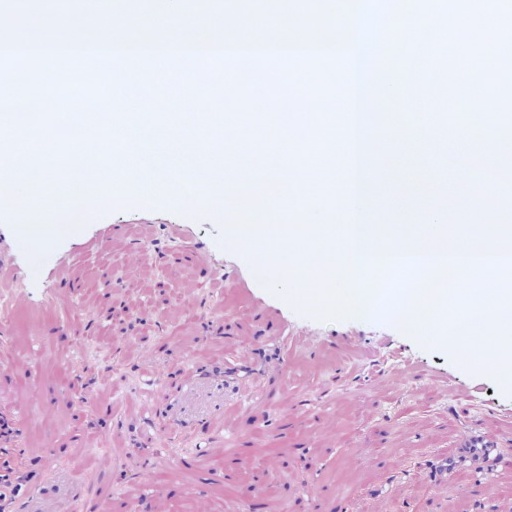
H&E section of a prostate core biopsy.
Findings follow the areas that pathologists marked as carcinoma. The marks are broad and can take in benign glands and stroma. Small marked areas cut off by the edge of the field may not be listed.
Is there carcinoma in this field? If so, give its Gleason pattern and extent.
No carcinoma. Benign prostate.